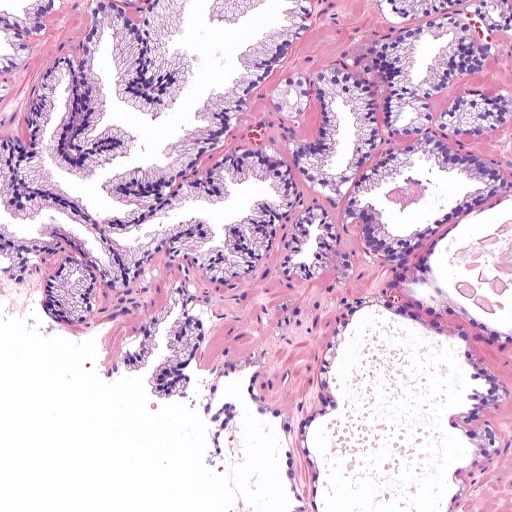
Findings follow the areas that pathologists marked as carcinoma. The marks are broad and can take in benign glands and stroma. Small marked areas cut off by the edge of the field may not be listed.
Prostate biopsy, hematoxylin and eosin, 10×.
Diagnosis: adenocarcinoma of the prostate
Gleason pattern 3: nearly all of the tissue